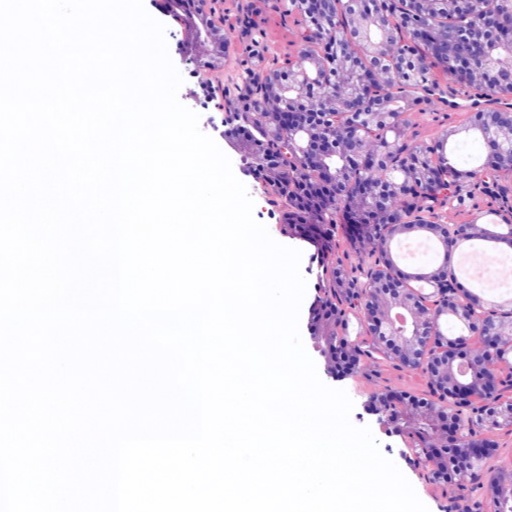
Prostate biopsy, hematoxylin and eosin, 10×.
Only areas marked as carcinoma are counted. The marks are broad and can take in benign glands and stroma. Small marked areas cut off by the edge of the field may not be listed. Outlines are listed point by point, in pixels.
Prostatic adenocarcinoma, Gleason pattern 4 in about 90% of the tissue.
Cribriform pattern: absent.
Pattern 4:
204,0 204,66 323,214 337,382 459,511 511,511 511,295 457,271 467,243 511,251 511,0